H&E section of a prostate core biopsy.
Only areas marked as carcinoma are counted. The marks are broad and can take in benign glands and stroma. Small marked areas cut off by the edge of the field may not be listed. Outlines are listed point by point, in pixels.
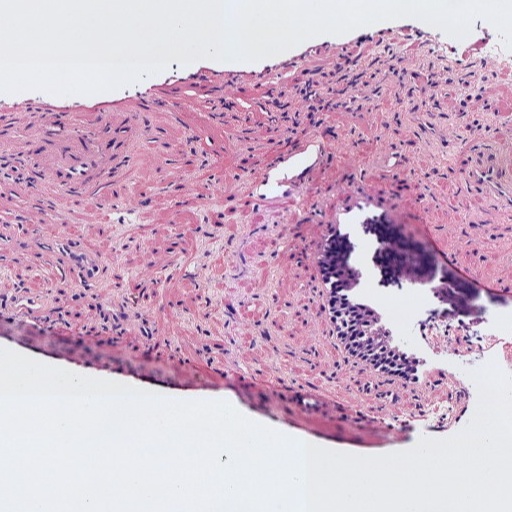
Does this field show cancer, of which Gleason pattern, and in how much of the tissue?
Benign prostatic tissue; no carcinoma.